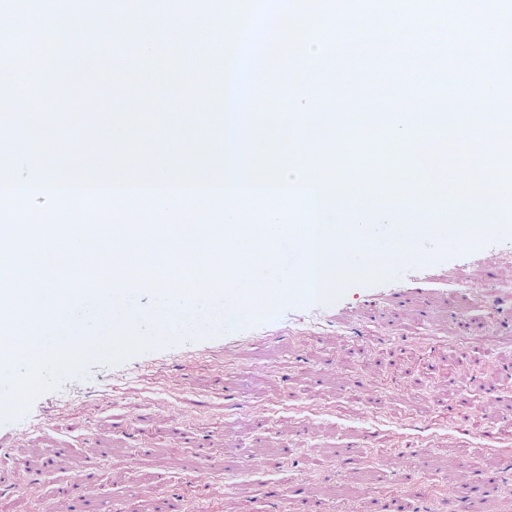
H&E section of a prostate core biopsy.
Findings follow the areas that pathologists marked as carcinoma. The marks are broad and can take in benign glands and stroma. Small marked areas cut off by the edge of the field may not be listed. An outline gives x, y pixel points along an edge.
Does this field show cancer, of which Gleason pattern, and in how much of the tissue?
Benign prostatic tissue; no carcinoma.